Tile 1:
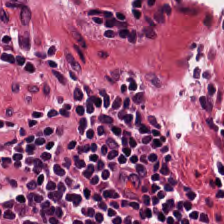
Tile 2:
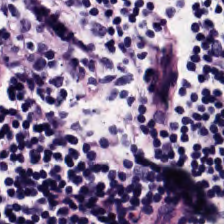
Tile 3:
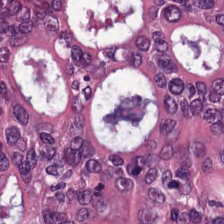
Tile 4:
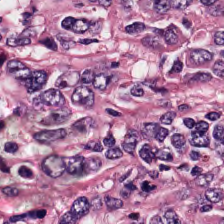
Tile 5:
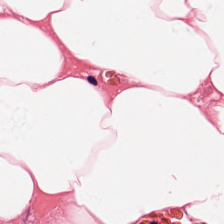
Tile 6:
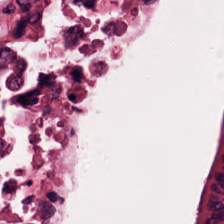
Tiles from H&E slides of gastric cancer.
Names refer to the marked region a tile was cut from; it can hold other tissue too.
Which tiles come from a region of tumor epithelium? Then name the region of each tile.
Tiles 3 and 4.
Tile 1: lymphocyte aggregate.
Tile 2: lymphocyte aggregate.
Tile 3: tumor epithelium.
Tile 4: tumor epithelium.
Tile 5: adipose tissue.
Tile 6: debris.